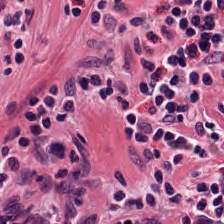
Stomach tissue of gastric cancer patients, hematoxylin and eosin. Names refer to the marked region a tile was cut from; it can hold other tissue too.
Region of lymphocyte aggregate.
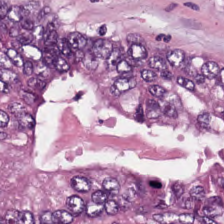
Region of tumor epithelium.
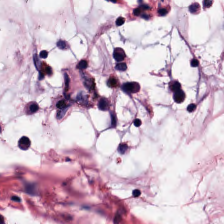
Region of mucus.
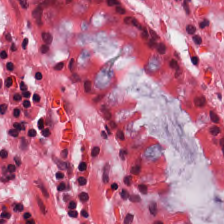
Region of normal mucosa.